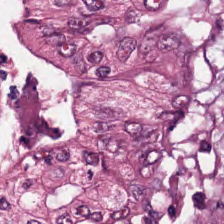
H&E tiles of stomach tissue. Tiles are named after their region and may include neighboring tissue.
Tissue type: tumor epithelium.
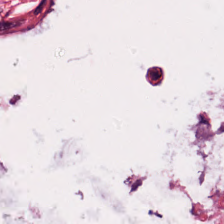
Tissue type: mucus.
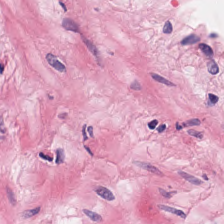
Tissue type: muscle.
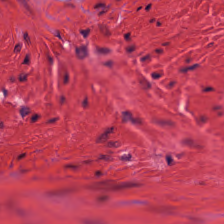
Tissue type: muscle.
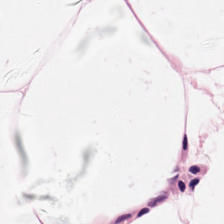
Tissue type: adipose tissue.
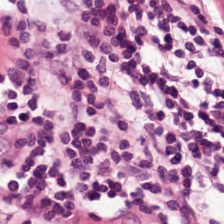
Tissue type: lymphocyte aggregate.